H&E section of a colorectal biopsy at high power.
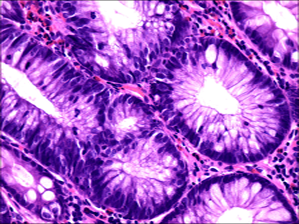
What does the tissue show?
Low-grade dysplasia (intraepithelial neoplasia).